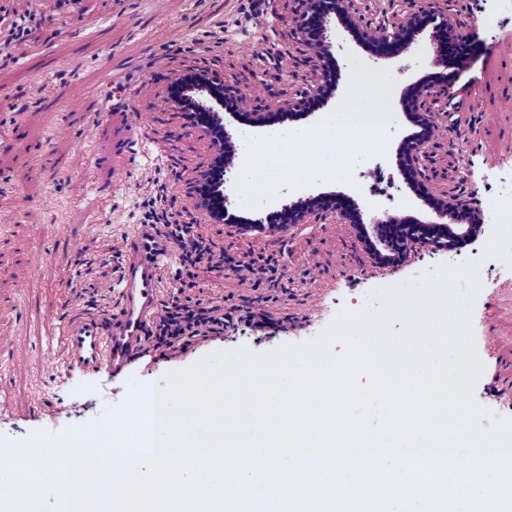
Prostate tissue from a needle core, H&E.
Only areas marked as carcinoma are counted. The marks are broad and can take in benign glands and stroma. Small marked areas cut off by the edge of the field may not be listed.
Benign prostatic tissue; no carcinoma.